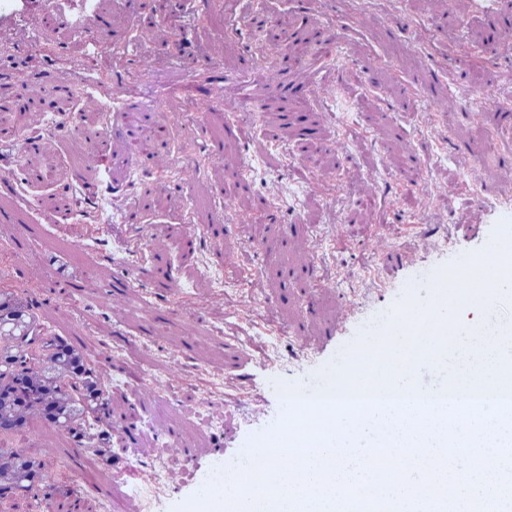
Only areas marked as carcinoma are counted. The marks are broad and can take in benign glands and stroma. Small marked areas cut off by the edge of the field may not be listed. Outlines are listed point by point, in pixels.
Prostate biopsy, hematoxylin and eosin, 10×.
Prostatic adenocarcinoma, Gleason pattern 4 in about 10% of the tissue.
Pattern 4:
0,293 0,511 141,511 121,371 48,305